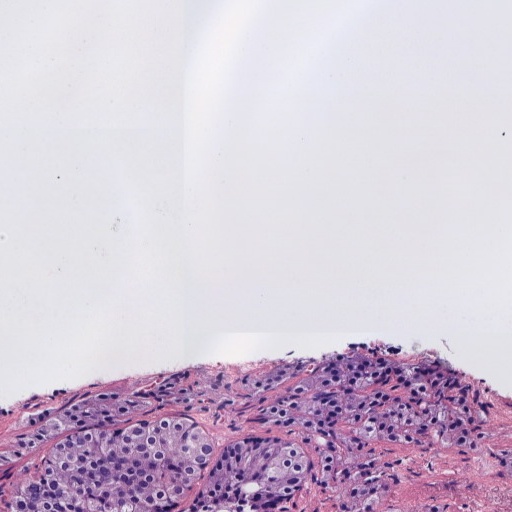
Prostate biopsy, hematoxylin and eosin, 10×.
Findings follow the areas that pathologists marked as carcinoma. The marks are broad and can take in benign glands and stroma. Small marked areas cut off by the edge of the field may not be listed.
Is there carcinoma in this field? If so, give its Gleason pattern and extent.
Yes: adenocarcinoma, Gleason pattern 5.
Pattern 5 in about 90% of the tissue.